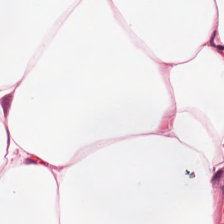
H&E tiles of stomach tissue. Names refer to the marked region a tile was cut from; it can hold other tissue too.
Region of adipose tissue.
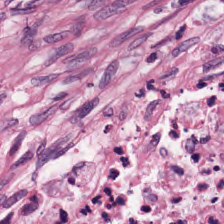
Region of stroma.
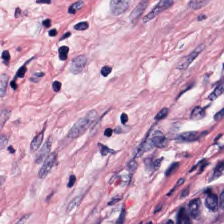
Region of stroma.
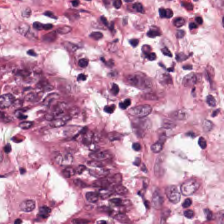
Region of tumor epithelium.
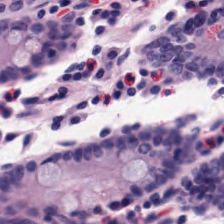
Region of normal gastric mucosa.
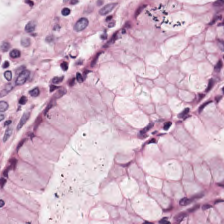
Region of normal gastric mucosa.
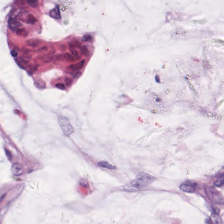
Region of mucin.
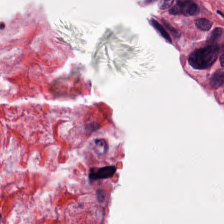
Region of debris.